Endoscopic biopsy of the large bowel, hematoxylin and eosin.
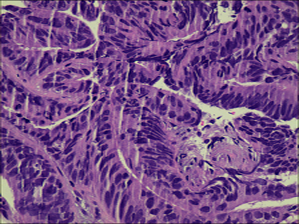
This is adenocarcinoma.